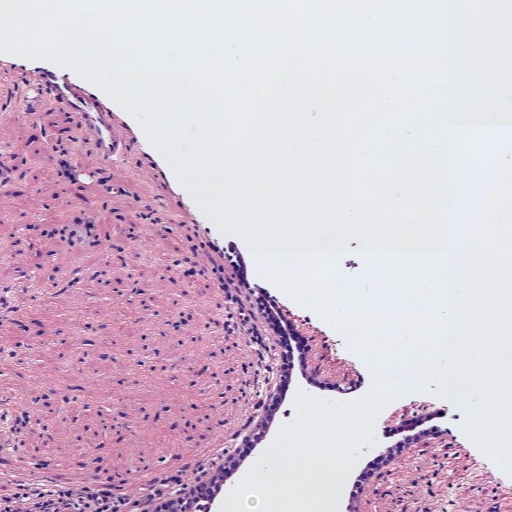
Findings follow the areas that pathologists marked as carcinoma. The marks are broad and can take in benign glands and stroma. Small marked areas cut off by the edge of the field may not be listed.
Prostate biopsy, hematoxylin and eosin, 10×.
Benign prostatic tissue; no carcinoma.